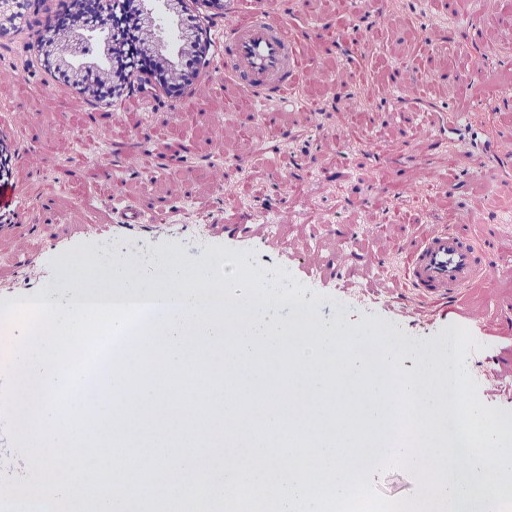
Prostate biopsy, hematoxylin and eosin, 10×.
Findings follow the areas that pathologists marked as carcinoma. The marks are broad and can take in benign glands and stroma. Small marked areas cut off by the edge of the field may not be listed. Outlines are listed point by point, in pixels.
Benign prostatic tissue; no carcinoma.